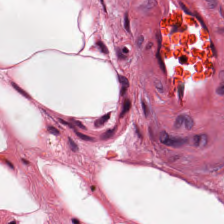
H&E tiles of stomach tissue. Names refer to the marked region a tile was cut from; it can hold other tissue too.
Tissue class: adipose tissue.
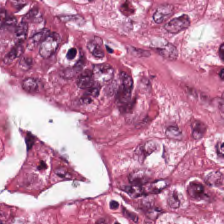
Tissue class: tumor epithelium.
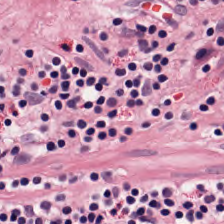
Tissue class: lymphocyte aggregate.
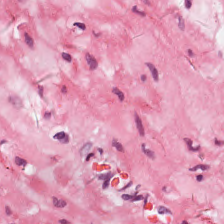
Tissue class: muscle.
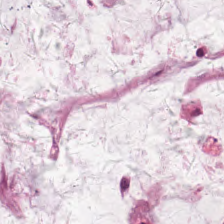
Tissue class: mucus.
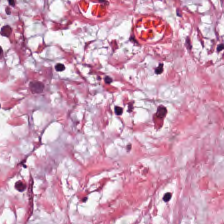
Tissue class: stroma.